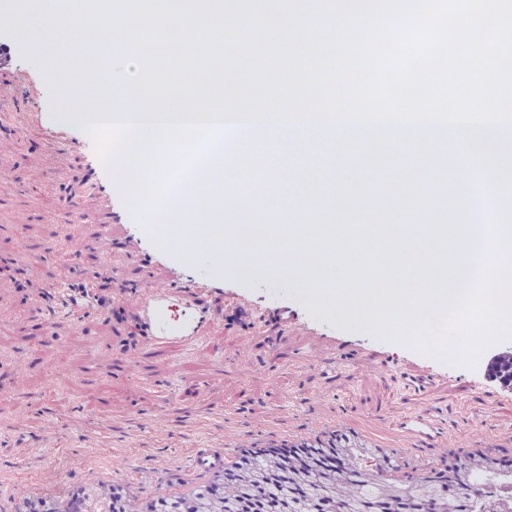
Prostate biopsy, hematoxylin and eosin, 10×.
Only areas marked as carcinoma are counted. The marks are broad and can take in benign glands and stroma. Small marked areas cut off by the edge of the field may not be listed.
Adenocarcinoma, Gleason pattern 3 in about 20% of the tissue.